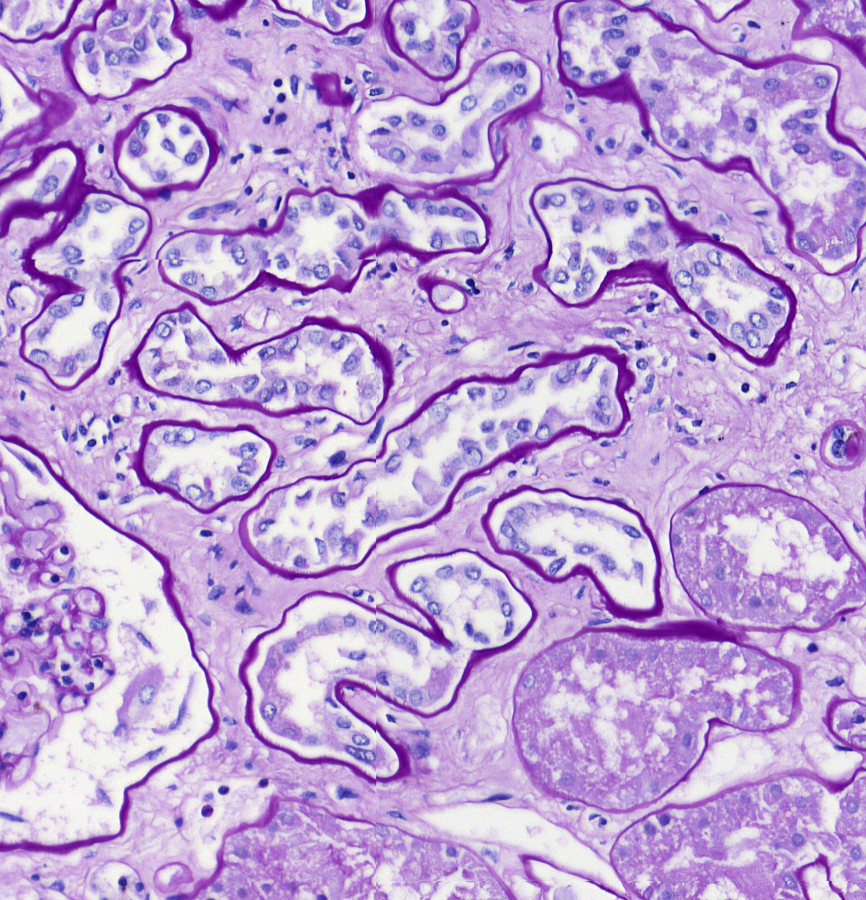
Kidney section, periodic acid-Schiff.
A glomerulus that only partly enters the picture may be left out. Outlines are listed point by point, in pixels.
One non-sclerosed glomerulus.
Non-sclerosed:
- 0,424 0,858 114,851 141,778 210,739 206,662 178,591 134,528 (cut by the edge)